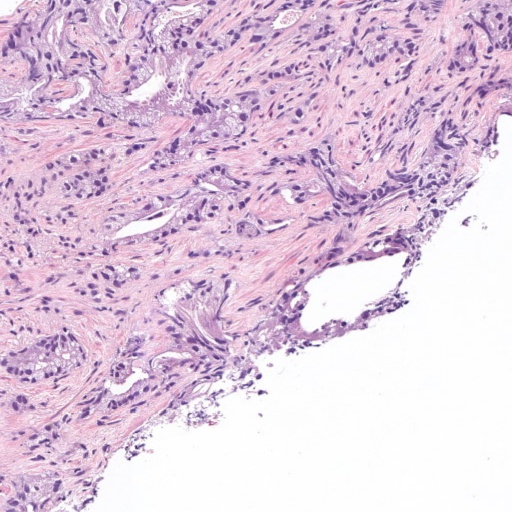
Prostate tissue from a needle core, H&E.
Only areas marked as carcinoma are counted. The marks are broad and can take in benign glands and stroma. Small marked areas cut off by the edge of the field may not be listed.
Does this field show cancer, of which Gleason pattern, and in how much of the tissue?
Yes: adenocarcinoma, Gleason pattern 4.
Pattern 4 in about 75% of the tissue.
Cribriform pattern: absent.